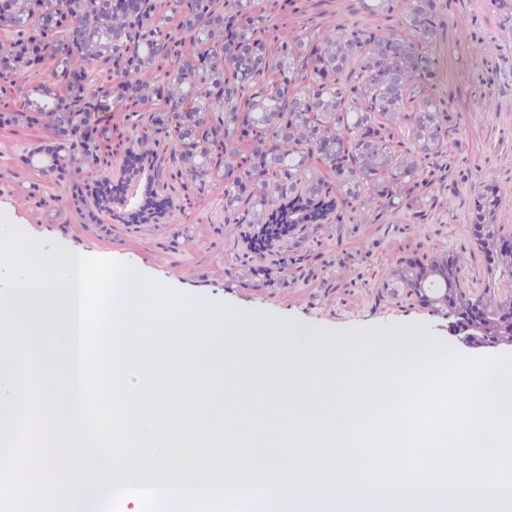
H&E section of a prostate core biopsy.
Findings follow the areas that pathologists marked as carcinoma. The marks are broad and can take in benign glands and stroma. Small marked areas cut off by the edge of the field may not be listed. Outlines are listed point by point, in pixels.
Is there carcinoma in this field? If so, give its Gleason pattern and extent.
Yes: prostatic adenocarcinoma, Gleason pattern 4.
Pattern 4 in about 65% of the tissue.
Pattern 4:
0,0 0,195 26,180 56,187 91,238 116,247 90,189 116,178 131,143 148,155 162,141 183,220 160,250 190,260 196,204 217,186 210,222 225,235 257,229 297,193 338,193 336,220 235,278 254,296 310,292 306,316 375,286 376,255 356,237 430,164 465,150 458,97 441,79 449,21 431,0